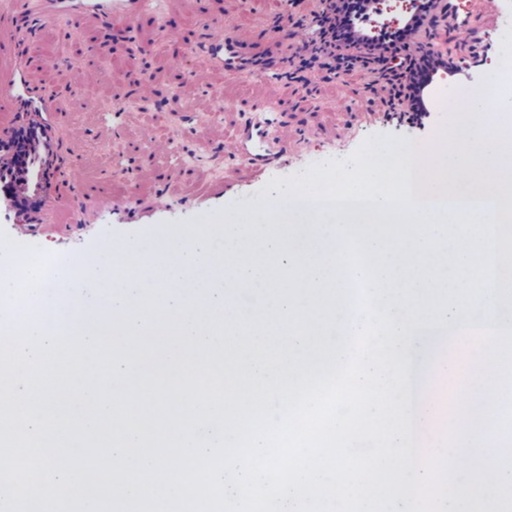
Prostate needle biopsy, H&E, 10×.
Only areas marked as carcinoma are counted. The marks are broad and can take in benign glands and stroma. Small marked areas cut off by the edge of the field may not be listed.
Benign prostatic tissue; no carcinoma.